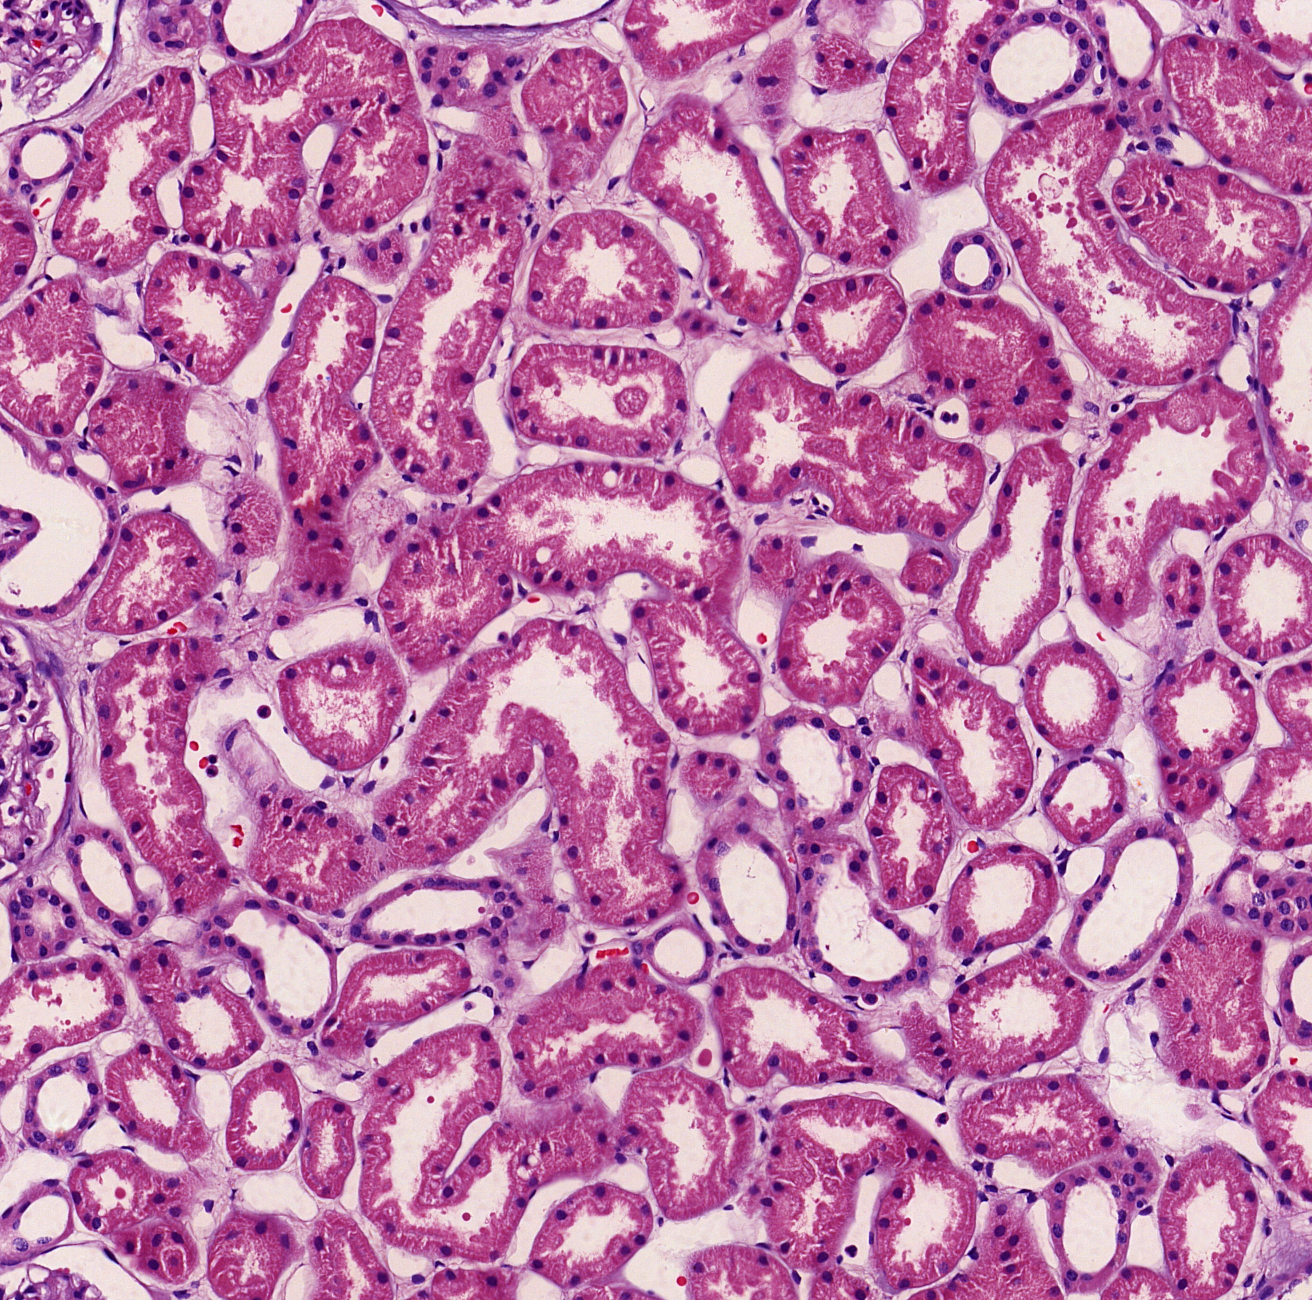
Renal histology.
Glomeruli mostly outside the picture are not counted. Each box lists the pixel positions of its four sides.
No whole glomerulus in this field.